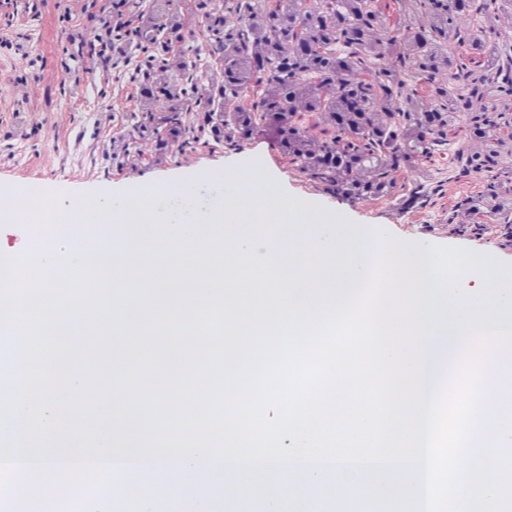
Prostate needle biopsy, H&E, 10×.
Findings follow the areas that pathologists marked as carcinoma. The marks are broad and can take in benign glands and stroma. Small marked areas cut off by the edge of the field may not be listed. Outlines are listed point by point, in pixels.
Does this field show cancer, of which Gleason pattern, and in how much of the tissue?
Yes: prostatic adenocarcinoma, Gleason pattern 5.
Pattern 5 in nearly all of the tissue.
Pattern 5:
0,0 0,155 254,137 358,217 511,244 511,0